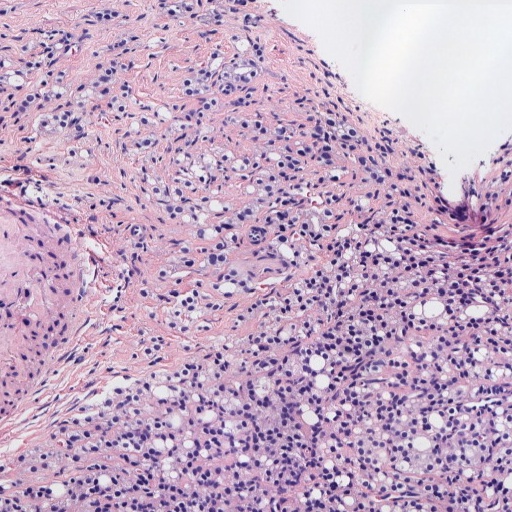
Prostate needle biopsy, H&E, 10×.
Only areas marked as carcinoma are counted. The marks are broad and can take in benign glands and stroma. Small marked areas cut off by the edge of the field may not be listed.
Adenocarcinoma, Gleason pattern 4 in about 60% and pattern 5 in about 25% of the tissue.